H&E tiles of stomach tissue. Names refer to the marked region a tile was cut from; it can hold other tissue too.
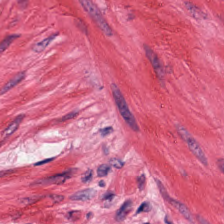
Region of smooth muscle.
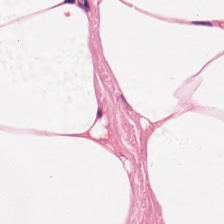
Region of adipose tissue.
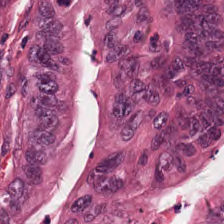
Region of tumor epithelium.
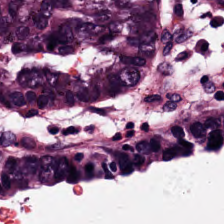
Region of tumor epithelium.
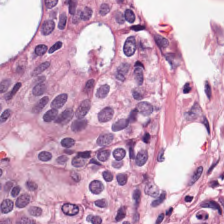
Region of tumor epithelium.
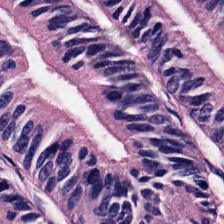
Region of tumor epithelium.
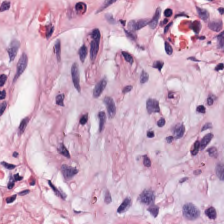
Region of stroma.
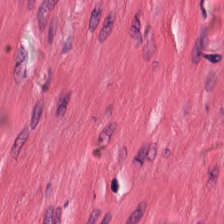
Region of smooth muscle.